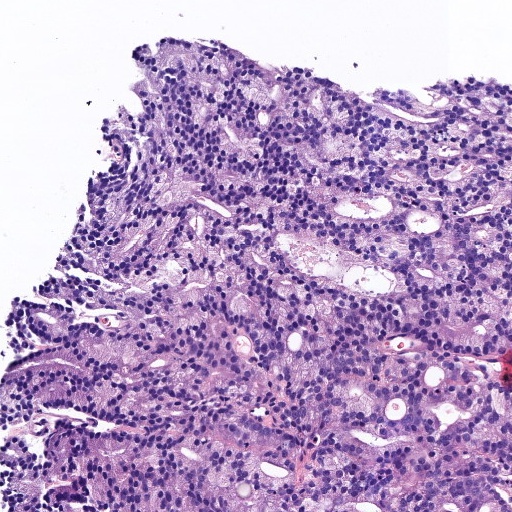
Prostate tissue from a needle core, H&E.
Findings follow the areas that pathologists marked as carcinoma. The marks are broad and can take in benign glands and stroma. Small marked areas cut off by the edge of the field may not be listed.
Diagnosis: adenocarcinoma
Gleason pattern 4: about 85% of the tissue
Cribriform glands are present.